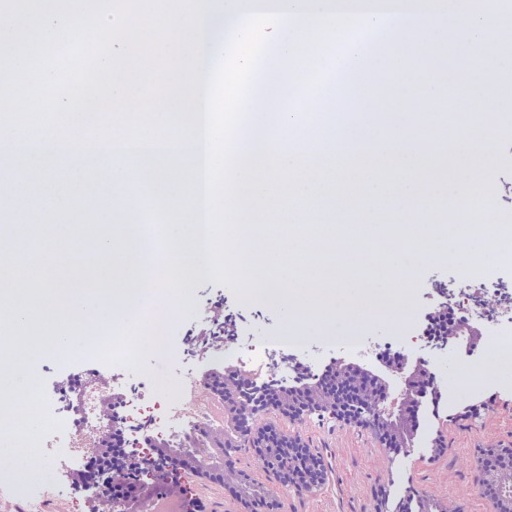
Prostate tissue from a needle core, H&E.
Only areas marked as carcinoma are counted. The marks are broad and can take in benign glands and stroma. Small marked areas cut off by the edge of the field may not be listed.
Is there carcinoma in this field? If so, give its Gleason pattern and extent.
Yes: prostatic adenocarcinoma, Gleason pattern 3.
Pattern 3 in about 55% of the tissue.